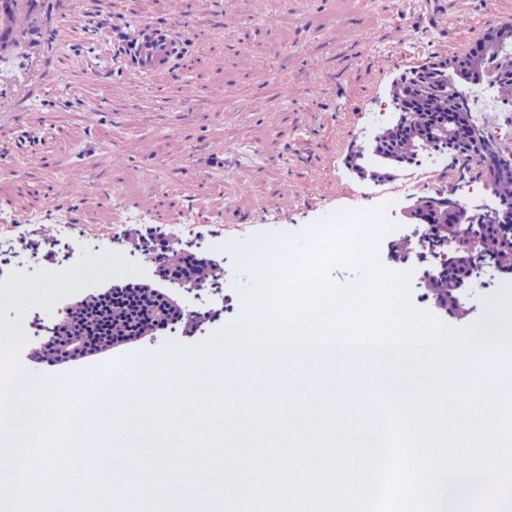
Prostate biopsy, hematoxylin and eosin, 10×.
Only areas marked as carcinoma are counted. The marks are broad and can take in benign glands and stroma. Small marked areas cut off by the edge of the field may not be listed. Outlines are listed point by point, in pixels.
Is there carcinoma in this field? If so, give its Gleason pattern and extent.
Yes: prostatic adenocarcinoma, Gleason pattern 4.
Pattern 4 in about 15% of the tissue.
Pattern 4:
55,0 0,0 0,84 42,55 62,48 64,31 53,8
511,10 471,24 438,60 399,80 381,129 402,158 441,164 447,182 477,197 485,217 472,238 480,265 496,280 511,276 511,133 505,123